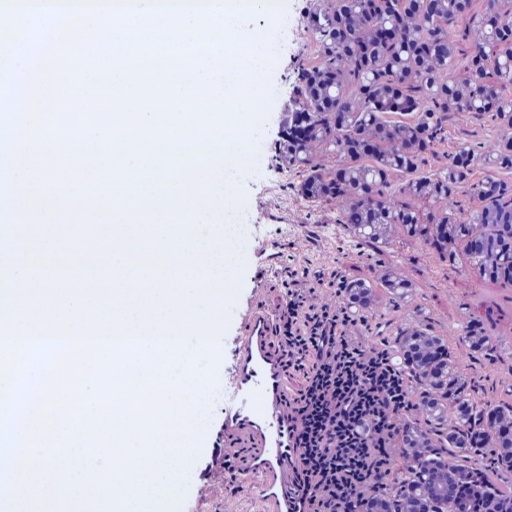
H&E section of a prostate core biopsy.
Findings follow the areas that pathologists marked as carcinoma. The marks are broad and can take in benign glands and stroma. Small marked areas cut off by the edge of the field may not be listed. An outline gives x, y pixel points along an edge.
Prostatic adenocarcinoma, Gleason pattern 4 in about 45% of the tissue.
Cribriform pattern: absent.
Pattern 4:
300,0 269,183 322,240 511,313 511,0